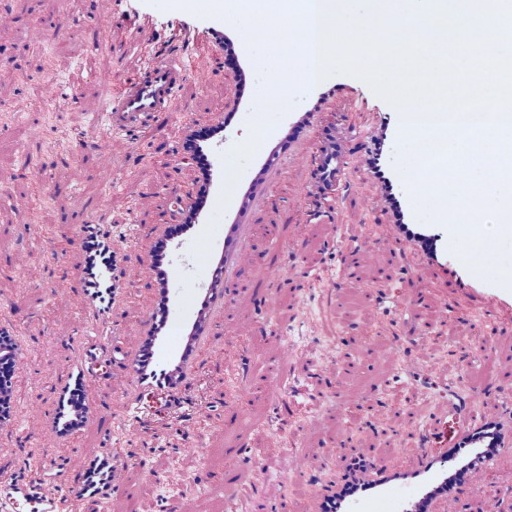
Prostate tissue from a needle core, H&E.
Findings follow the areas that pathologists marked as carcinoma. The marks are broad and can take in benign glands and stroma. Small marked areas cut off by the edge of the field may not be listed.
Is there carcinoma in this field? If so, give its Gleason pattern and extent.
Benign prostatic tissue; no carcinoma.